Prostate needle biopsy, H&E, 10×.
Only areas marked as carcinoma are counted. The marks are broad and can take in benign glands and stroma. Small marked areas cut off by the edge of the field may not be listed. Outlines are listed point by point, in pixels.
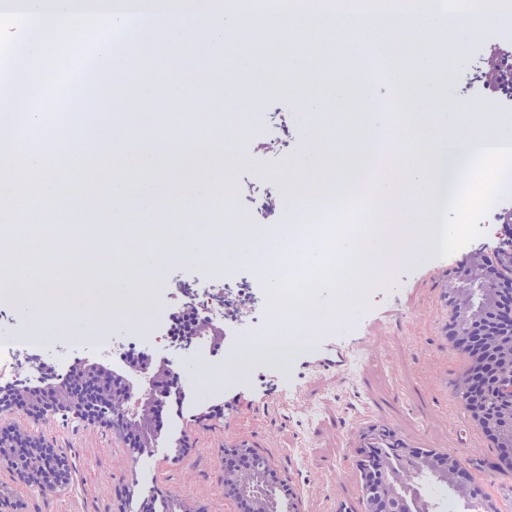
Diagnosis: adenocarcinoma
Gleason pattern 3: about 80% of the tissue
Pattern 3:
(511, 250) (293, 386) (267, 387) (191, 455) (167, 453) (168, 403) (153, 387) (68, 379) (0, 395) (0, 511) (441, 511) (424, 480) (460, 511) (511, 511)